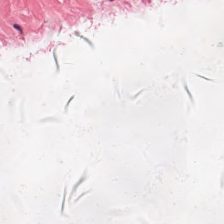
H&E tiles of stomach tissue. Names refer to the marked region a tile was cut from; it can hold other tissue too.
Mucin.
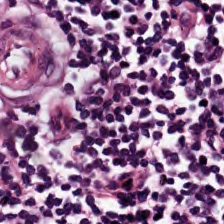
Lymphocyte aggregate.